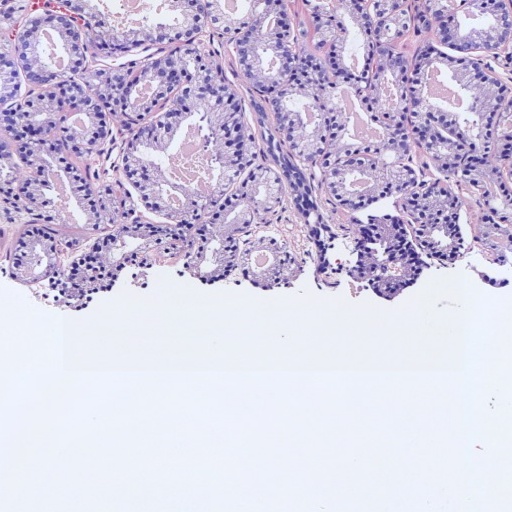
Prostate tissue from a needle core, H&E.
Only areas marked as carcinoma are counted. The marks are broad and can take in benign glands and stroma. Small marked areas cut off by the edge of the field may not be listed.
Prostatic adenocarcinoma, Gleason pattern 3 in nearly all of the tissue.